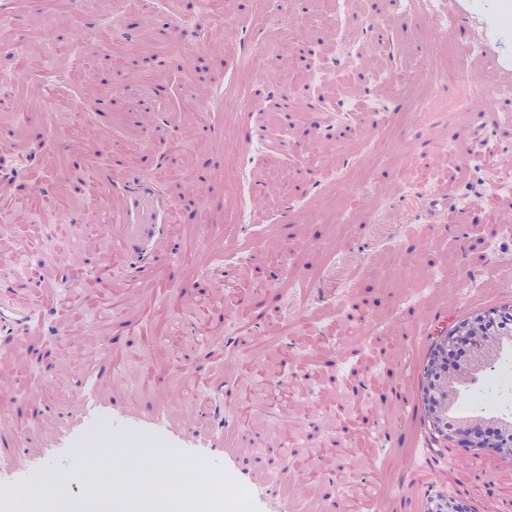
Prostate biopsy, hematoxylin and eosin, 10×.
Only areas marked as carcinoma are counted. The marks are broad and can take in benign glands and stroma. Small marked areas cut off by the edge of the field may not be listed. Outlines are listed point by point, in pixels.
No carcinoma. Benign prostate.